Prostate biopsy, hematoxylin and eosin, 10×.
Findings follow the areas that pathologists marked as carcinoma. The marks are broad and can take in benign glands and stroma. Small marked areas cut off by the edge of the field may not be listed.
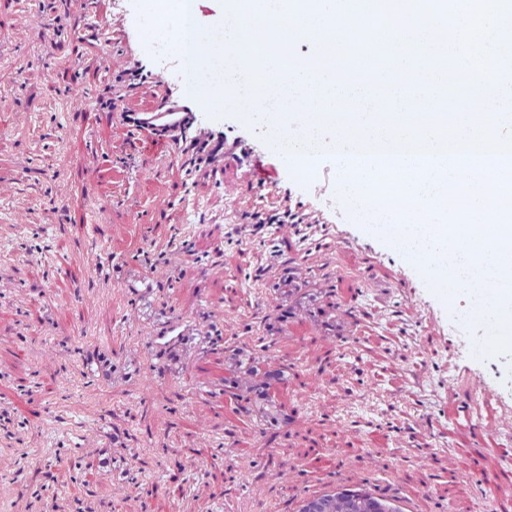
Prostatic adenocarcinoma, Gleason pattern 4 in under 5% of the tissue.